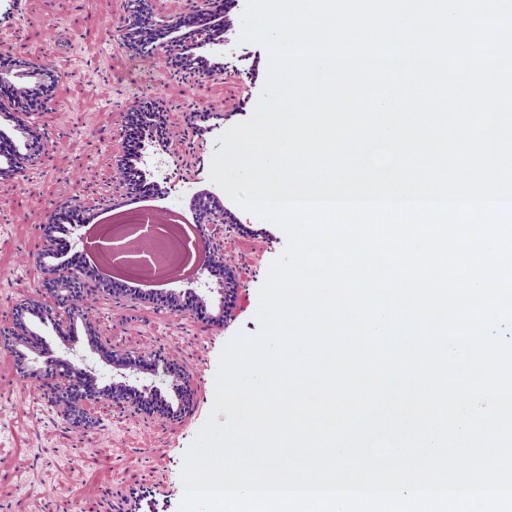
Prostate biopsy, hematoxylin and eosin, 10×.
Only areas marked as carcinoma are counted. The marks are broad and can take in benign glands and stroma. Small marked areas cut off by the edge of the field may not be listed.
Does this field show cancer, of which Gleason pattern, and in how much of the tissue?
Benign prostatic tissue; no carcinoma.